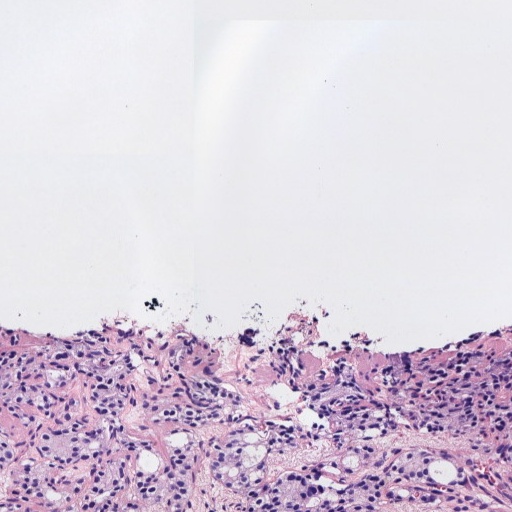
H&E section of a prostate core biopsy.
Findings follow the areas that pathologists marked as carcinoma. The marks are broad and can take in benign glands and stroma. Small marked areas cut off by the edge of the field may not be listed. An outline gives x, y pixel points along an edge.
Diagnosis: prostatic adenocarcinoma
Gleason pattern 4: about 85% of the tissue
No cribriform glands.
Pattern 4:
(511, 348) (327, 379) (250, 353) (0, 358) (0, 511) (511, 511)